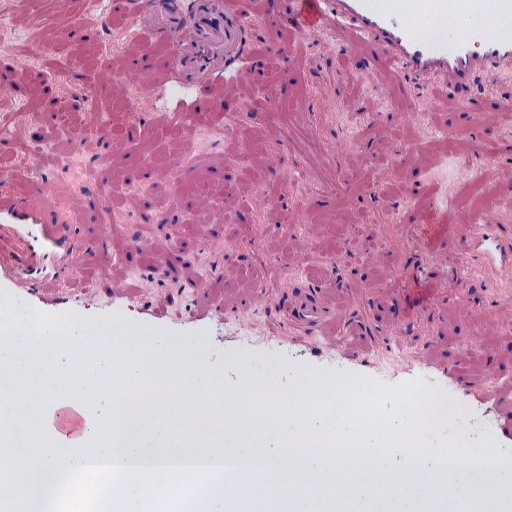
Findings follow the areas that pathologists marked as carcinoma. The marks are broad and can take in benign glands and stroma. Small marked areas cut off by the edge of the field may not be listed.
H&E section of a prostate core biopsy.
No carcinoma. Benign prostate.